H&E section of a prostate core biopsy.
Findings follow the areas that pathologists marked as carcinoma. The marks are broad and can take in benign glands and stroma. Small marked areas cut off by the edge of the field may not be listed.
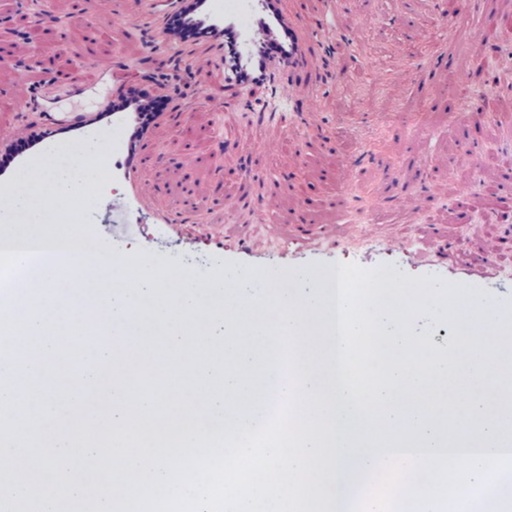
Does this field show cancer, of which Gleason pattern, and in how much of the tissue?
No carcinoma. Benign prostate.